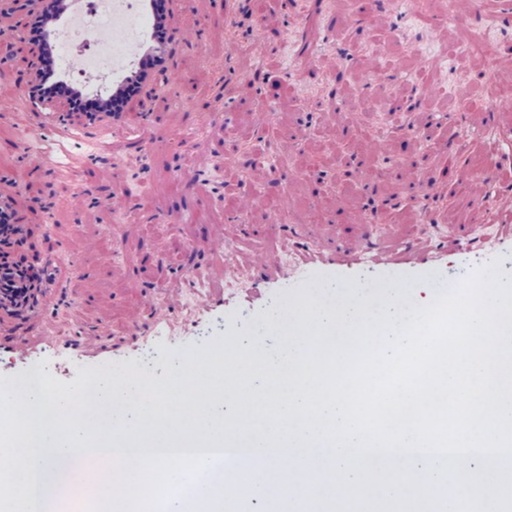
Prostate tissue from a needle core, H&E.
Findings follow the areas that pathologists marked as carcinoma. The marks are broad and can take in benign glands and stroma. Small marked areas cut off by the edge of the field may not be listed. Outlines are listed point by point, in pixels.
No carcinoma. Benign prostate.